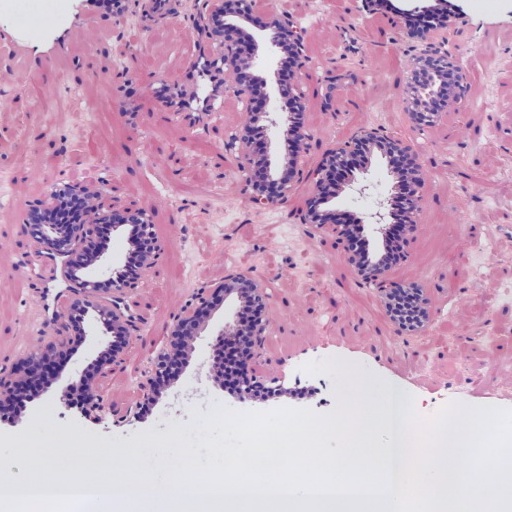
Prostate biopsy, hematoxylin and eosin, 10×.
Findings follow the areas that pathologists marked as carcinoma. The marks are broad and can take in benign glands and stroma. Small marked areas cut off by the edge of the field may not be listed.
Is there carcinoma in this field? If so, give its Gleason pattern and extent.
No carcinoma. Benign prostate.